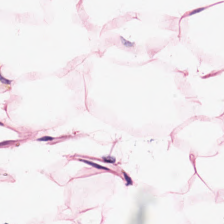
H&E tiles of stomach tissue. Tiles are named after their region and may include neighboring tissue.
Tissue type: adipose tissue.
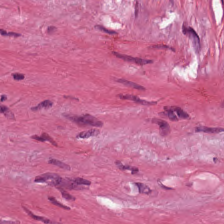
Tissue type: muscle.
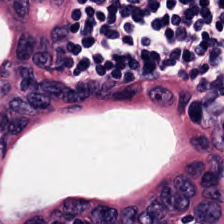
Tissue type: tumor epithelium.
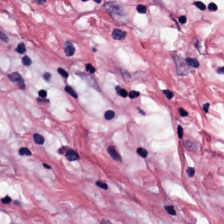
Tissue type: stroma.